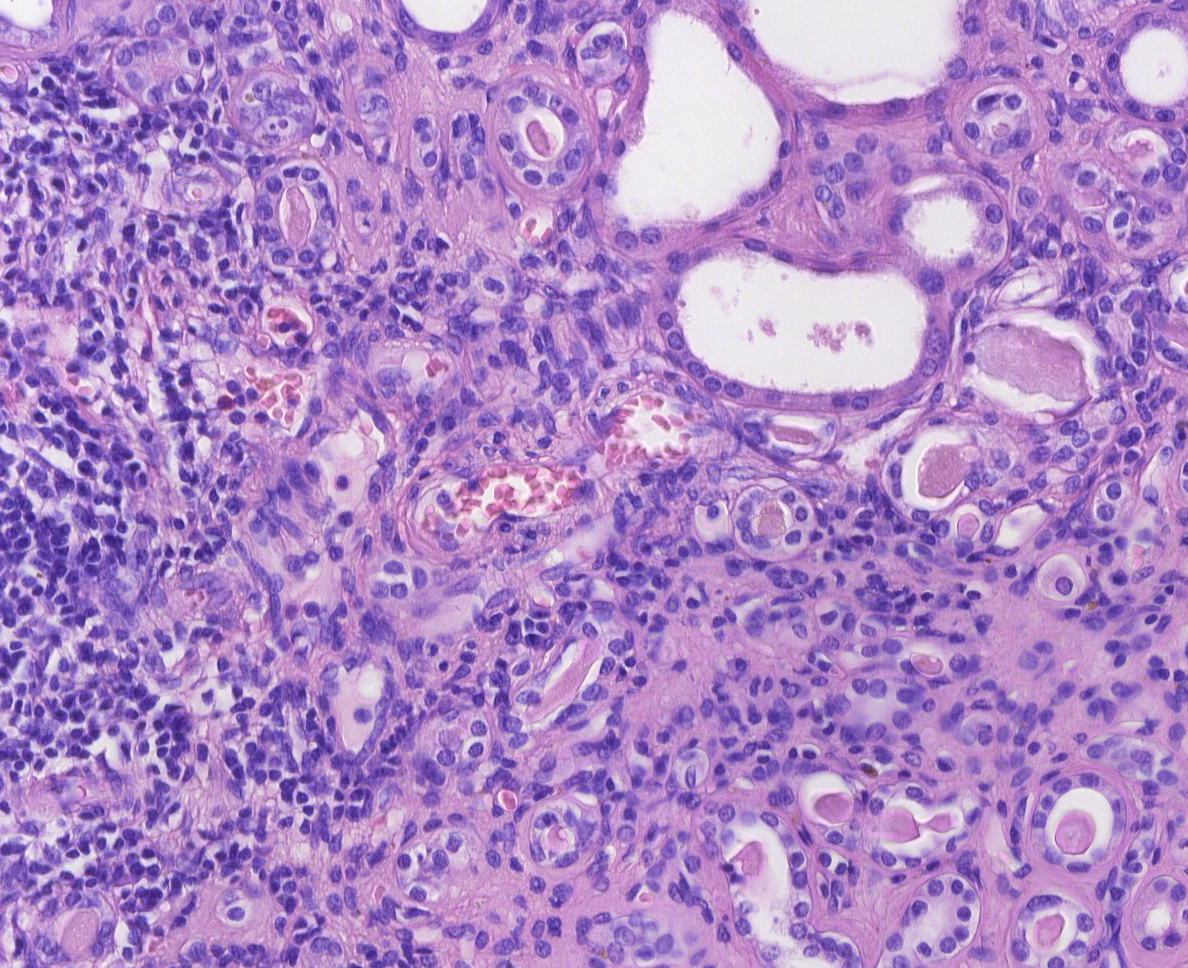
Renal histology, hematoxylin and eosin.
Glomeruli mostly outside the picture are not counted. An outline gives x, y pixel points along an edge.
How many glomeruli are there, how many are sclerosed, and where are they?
No glomeruli in this field.